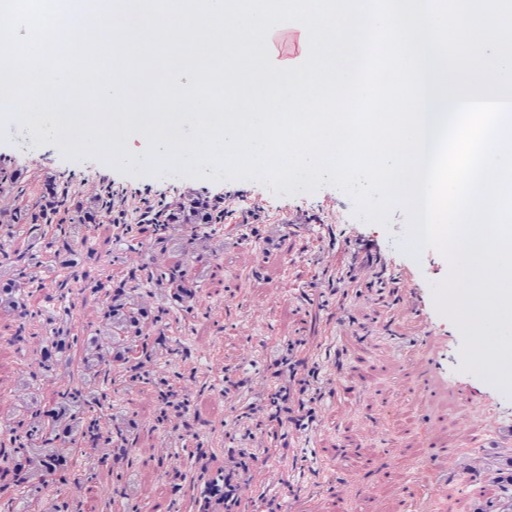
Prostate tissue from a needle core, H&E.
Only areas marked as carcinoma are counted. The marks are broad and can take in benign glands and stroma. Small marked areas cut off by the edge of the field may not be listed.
Diagnosis: prostatic adenocarcinoma
Gleason pattern 5: about 70% of the tissue